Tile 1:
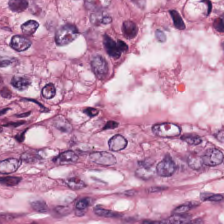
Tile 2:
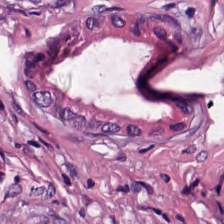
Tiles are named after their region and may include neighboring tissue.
Tiles from H&E slides of gastric cancer.
Tile 1: tumor epithelium.
Tile 2: tumor epithelium.